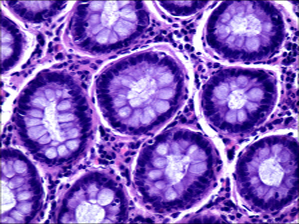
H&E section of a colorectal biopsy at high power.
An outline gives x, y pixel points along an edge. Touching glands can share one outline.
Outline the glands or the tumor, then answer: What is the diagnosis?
Glands:
0,11 0,73 5,70 7,70 16,61 17,56 21,49 21,45 24,41 24,33 19,30 15,26 14,23 5,17
2,148 0,180 7,183 16,204 0,215 0,223 29,223 43,201 40,177 34,166 19,150
9,10 21,21 40,22 48,16 57,13 60,9 63,8 66,0 6,0
44,69 20,91 13,120 34,158 51,165 76,157 92,137 91,110 70,76
58,223 127,223 127,205 121,185 105,174 85,173 66,192
70,29 81,49 92,54 116,51 148,24 147,6 143,0 76,0
165,53 135,52 108,64 97,78 98,105 113,128 143,134 181,107 186,98 183,76
199,132 180,129 156,135 153,144 144,144 134,179 143,201 151,203 157,212 188,208 214,179 210,145
159,0 161,6 173,15 192,14 206,2 206,0
187,223 231,223 231,220 226,215 217,215 210,217 202,215 195,215
219,67 203,86 203,111 222,129 250,131 275,104 275,73 262,68
210,14 207,42 223,57 256,60 277,52 284,34 282,15 268,0 222,0
293,137 264,137 246,147 239,160 238,191 249,204 279,209 298,197 298,141
Normal colorectal mucosa.